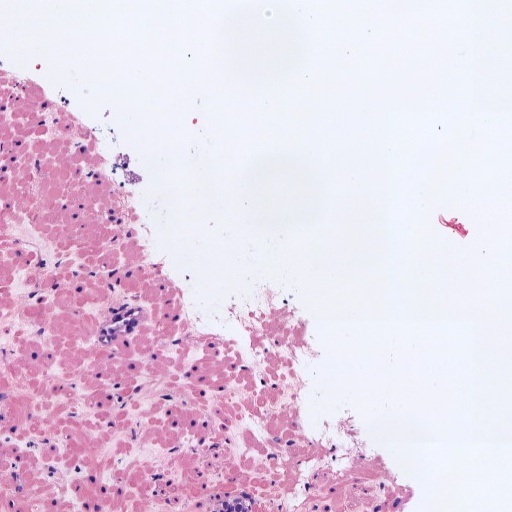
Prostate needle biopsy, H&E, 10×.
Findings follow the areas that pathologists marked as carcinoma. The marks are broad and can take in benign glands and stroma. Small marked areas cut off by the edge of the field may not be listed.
Benign prostatic tissue; no carcinoma.